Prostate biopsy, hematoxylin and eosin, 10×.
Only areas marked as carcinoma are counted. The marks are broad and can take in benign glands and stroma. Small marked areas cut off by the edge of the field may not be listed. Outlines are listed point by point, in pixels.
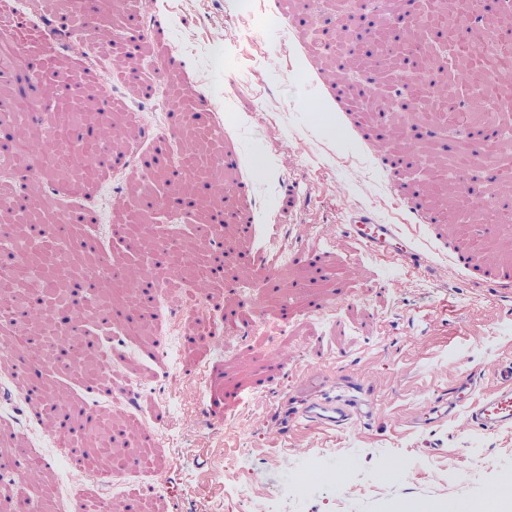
No carcinoma. Benign prostate.